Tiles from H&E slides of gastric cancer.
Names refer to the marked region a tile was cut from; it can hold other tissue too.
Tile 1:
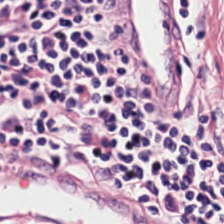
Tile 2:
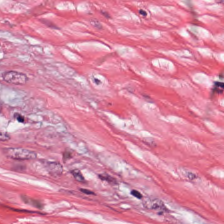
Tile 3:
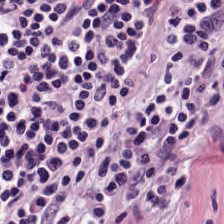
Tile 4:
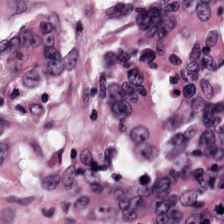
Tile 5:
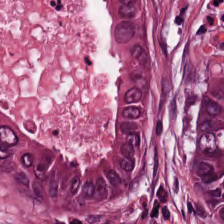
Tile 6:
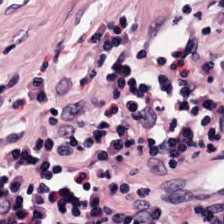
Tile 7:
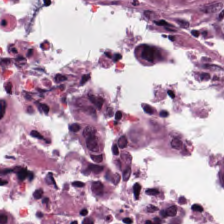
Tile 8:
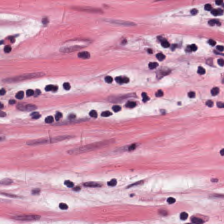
Tile 1: lymphocyte aggregate.
Tile 2: muscle.
Tile 3: lymphocyte aggregate.
Tile 4: tumor epithelium.
Tile 5: tumor epithelium.
Tile 6: lymphocyte aggregate.
Tile 7: debris.
Tile 8: muscle.